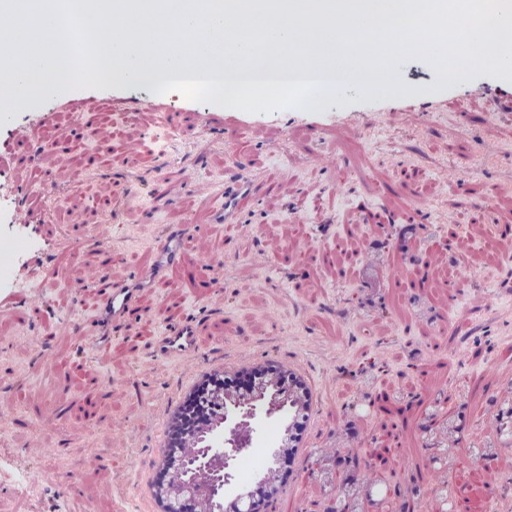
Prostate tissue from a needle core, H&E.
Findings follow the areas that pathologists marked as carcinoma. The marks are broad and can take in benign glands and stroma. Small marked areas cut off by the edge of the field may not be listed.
Prostatic adenocarcinoma, Gleason pattern 5 in about 10% of the tissue.